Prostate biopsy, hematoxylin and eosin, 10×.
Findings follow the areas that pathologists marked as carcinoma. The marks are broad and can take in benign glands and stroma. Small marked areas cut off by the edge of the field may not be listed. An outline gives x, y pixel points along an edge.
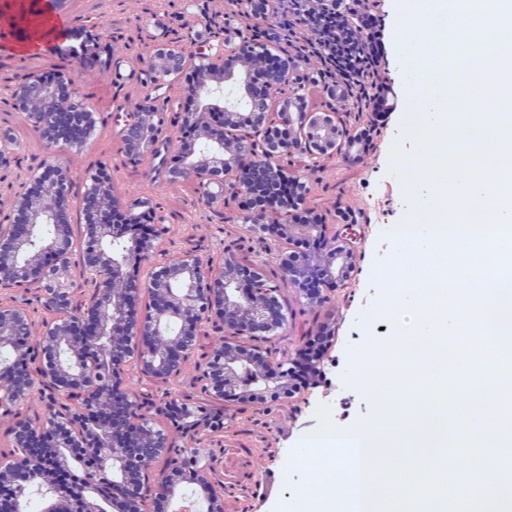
Diagnosis: adenocarcinoma
Gleason pattern 4: about 25% of the tissue
Cribriform glands are present.
Pattern 4:
(118, 157) (82, 199) (84, 302) (48, 328) (22, 298) (0, 299) (0, 511) (149, 511) (177, 427) (157, 400) (203, 347) (205, 253) (181, 231) (159, 236) (165, 205)